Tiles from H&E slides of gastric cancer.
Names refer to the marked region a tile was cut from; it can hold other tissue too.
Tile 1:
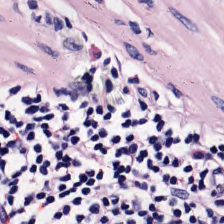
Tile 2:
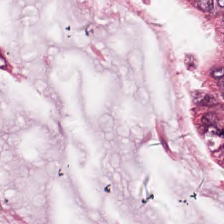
Tile 1: lymphocyte aggregate.
Tile 2: mucin.